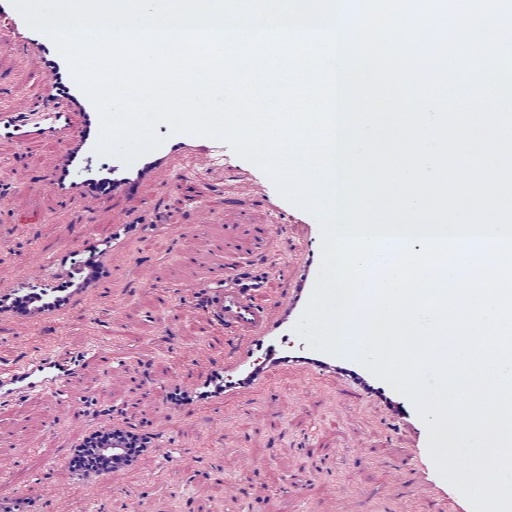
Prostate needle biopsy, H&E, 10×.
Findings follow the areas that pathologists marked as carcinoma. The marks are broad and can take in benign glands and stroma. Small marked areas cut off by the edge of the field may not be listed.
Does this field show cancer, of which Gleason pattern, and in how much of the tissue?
No carcinoma. Benign prostate.